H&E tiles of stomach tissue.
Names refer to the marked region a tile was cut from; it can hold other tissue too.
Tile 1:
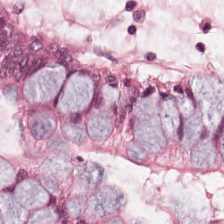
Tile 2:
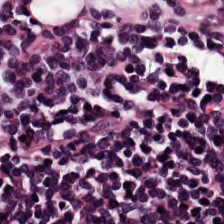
Tile 1: normal mucosa.
Tile 2: lymphocyte aggregate.